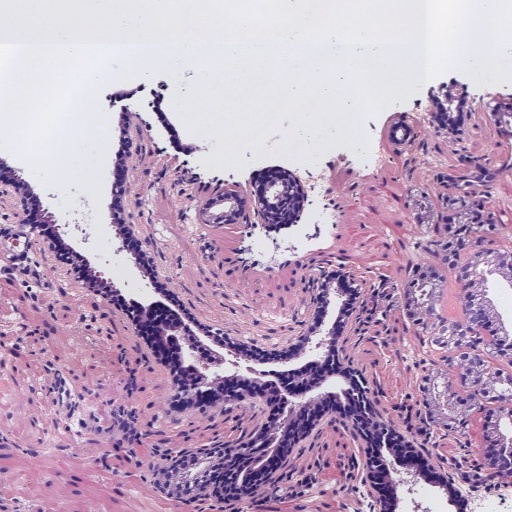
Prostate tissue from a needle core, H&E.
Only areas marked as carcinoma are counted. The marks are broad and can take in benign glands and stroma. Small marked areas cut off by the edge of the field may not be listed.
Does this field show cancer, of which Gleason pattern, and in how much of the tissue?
Yes: adenocarcinoma of the prostate, Gleason pattern 3.
Pattern 3 in about 15% of the tissue.